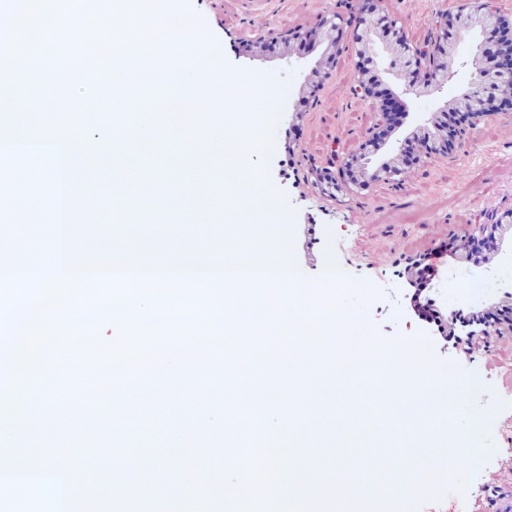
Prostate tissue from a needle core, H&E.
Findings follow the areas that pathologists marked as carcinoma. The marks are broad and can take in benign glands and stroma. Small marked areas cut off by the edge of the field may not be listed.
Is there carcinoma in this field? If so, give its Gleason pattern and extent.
Benign prostatic tissue; no carcinoma.